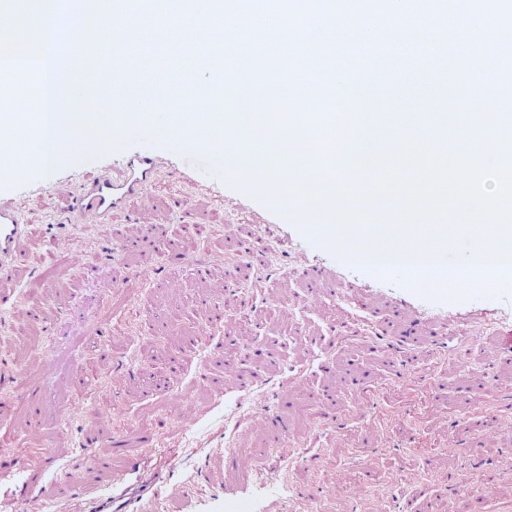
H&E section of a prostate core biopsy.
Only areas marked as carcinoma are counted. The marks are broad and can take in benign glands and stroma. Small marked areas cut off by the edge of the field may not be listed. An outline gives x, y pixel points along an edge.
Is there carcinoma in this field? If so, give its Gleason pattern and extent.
No carcinoma. Benign prostate.